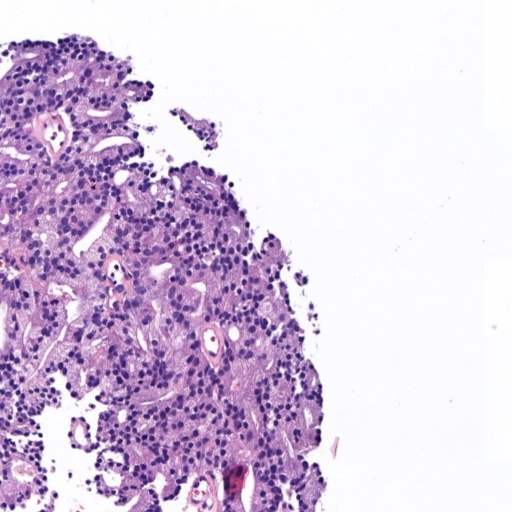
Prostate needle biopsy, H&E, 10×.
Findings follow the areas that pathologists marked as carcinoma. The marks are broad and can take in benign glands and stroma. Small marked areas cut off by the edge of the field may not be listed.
Adenocarcinoma of the prostate, Gleason pattern 4 in about 80% of the tissue.
There is a cribriform component.